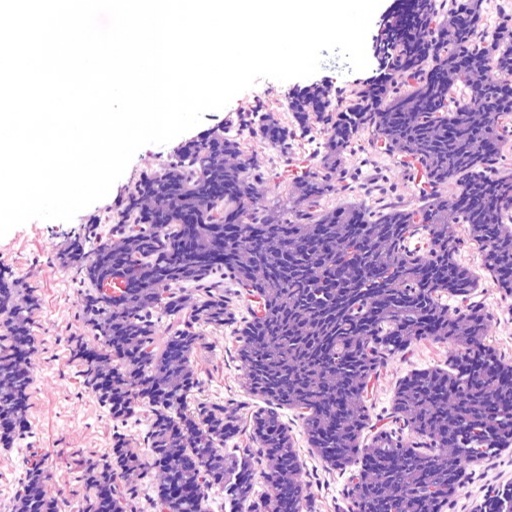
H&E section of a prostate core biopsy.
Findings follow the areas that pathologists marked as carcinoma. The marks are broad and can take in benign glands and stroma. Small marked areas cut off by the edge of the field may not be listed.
Diagnosis: prostatic adenocarcinoma
Gleason pattern 5: nearly all of the tissue